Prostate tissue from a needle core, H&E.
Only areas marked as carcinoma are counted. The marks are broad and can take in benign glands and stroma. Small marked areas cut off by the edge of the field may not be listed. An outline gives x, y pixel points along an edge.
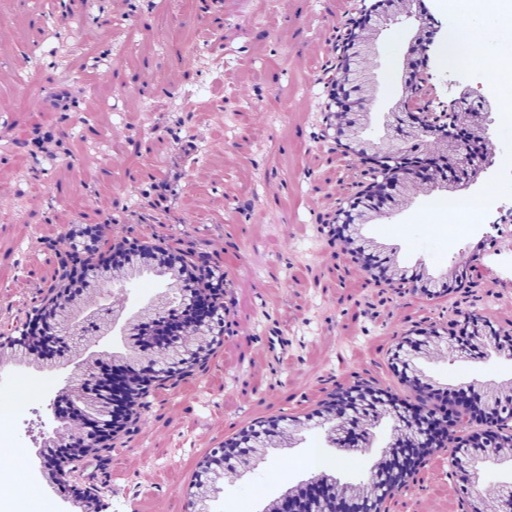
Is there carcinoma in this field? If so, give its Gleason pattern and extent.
No carcinoma. Benign prostate.